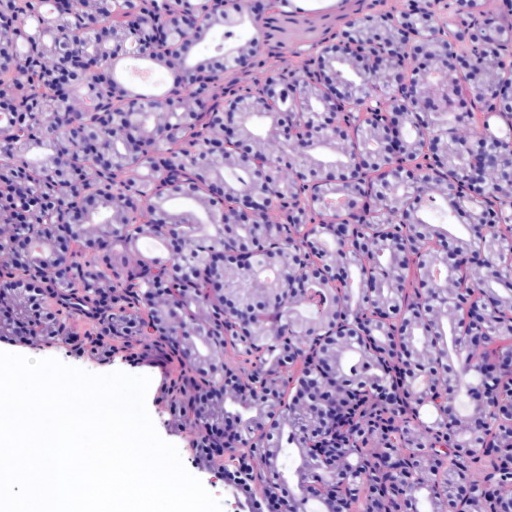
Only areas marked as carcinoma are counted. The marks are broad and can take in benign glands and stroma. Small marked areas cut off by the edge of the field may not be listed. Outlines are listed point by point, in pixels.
Prostate tissue from a needle core, H&E.
Adenocarcinoma of the prostate, Gleason pattern 4 in nearly all of the tissue.
No cribriform glands.
Pattern 4:
0,0 0,324 193,357 221,305 251,358 188,422 231,479 293,511 511,511 511,0 408,0 226,109 228,134 204,86 261,59 275,0